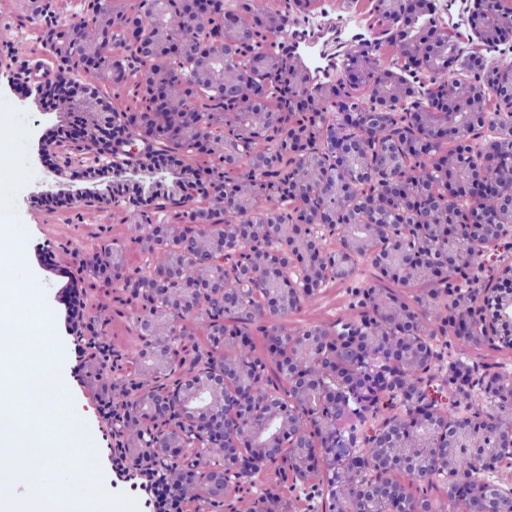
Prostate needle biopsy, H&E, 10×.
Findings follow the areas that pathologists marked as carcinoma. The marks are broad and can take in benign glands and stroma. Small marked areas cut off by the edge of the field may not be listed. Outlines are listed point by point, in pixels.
Prostatic adenocarcinoma, Gleason pattern 4 in about 90% of the tissue.
Pattern 4:
61,0 45,45 84,116 200,187 46,248 68,375 116,440 169,451 200,511 511,511 511,360 477,313 511,236 511,0